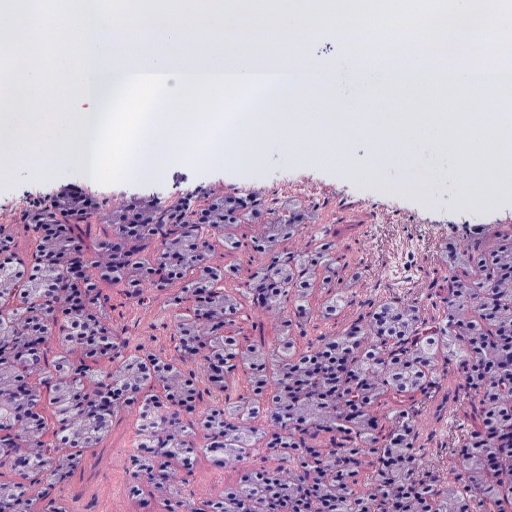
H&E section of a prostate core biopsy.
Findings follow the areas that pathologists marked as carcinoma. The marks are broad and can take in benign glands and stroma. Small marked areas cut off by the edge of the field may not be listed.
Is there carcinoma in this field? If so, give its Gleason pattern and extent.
Yes: prostatic adenocarcinoma, Gleason pattern 5.
Pattern 5 in nearly all of the tissue.